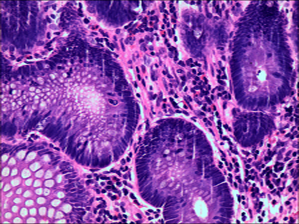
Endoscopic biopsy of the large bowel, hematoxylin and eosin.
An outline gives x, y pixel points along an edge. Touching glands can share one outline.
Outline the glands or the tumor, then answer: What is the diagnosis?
Epithelium:
0,0 0,45 11,50 16,48 20,52 31,50 35,44 41,44 46,21 41,15 39,0
68,0 58,10 61,32 48,57 18,66 0,53 0,135 35,129 77,162 100,168 118,158 135,128 131,85 109,50 86,42 77,4
0,144 0,223 81,223 89,195 68,163 43,147
86,0 88,5 87,9 93,13 98,20 114,26 121,25 129,20 134,20 136,15 152,1
158,120 138,142 142,197 162,208 164,223 230,223 232,198 212,164 203,133 180,118
190,8 182,13 180,30 185,49 195,60 203,56 209,46 214,45 217,48 223,48 226,32 224,22 220,17 208,18
251,0 234,35 231,78 238,104 268,110 289,95 295,79 285,41 287,20 276,0
232,119 234,134 242,146 254,145 274,129 272,118 260,113 239,112
295,0 291,9 293,13 292,34 298,46 298,0
Low-grade intraepithelial neoplasia.